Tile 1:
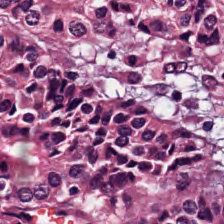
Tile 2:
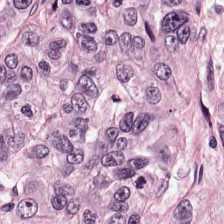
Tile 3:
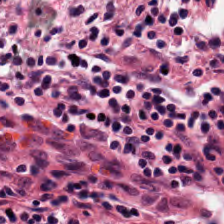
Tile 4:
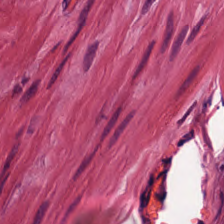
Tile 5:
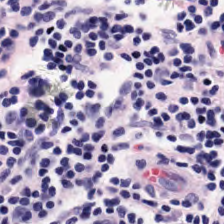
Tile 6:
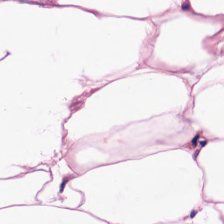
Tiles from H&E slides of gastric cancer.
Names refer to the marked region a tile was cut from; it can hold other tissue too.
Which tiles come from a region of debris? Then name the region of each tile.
None of them.
Tile 1: tumor epithelium.
Tile 2: tumor epithelium.
Tile 3: lymphocyte aggregate.
Tile 4: muscle.
Tile 5: lymphocyte aggregate.
Tile 6: adipose tissue.